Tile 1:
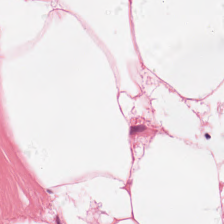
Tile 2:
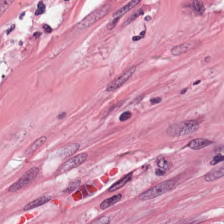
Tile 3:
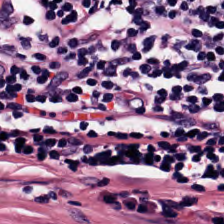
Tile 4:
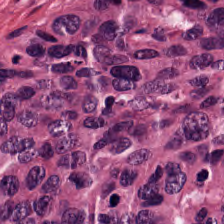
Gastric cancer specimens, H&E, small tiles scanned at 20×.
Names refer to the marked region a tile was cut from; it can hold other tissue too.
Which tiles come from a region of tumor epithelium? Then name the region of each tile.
Tile 4.
Tile 1: adipose tissue.
Tile 2: muscle.
Tile 3: lymphocyte aggregate.
Tile 4: tumor epithelium.